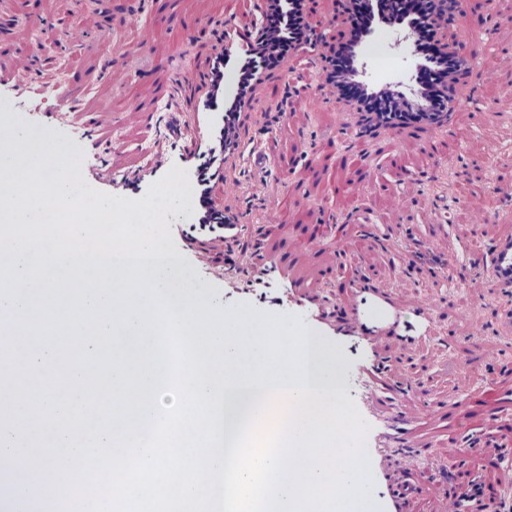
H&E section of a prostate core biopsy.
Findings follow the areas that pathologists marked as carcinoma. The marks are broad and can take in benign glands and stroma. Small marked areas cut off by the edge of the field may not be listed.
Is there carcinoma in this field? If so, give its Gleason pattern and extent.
No carcinoma. Benign prostate.